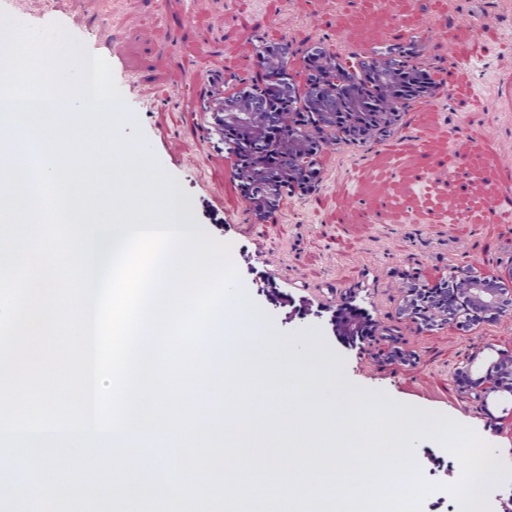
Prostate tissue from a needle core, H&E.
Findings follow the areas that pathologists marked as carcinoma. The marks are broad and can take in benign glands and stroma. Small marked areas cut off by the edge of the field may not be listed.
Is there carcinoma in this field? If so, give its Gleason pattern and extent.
Yes: prostatic adenocarcinoma, Gleason pattern 4.
Pattern 4 in about 30% of the tissue.
No cribriform glands.